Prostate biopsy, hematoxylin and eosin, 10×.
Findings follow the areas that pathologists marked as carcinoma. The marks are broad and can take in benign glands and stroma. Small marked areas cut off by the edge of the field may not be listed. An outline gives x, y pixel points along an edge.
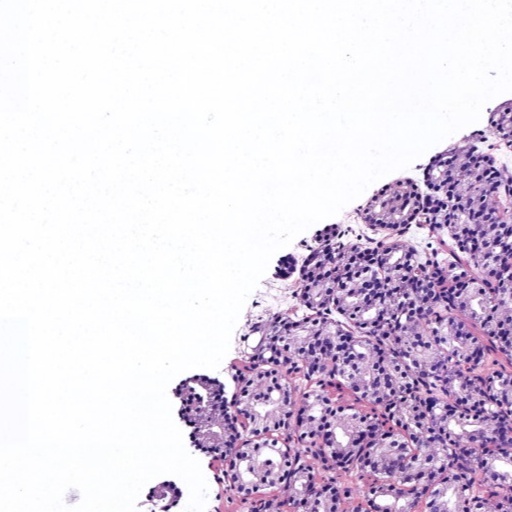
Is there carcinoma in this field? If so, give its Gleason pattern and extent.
Yes: prostatic adenocarcinoma, Gleason pattern 4.
Pattern 4 in about 85% of the tissue.
Pattern 4:
(511, 106) (272, 316) (211, 511) (511, 511)